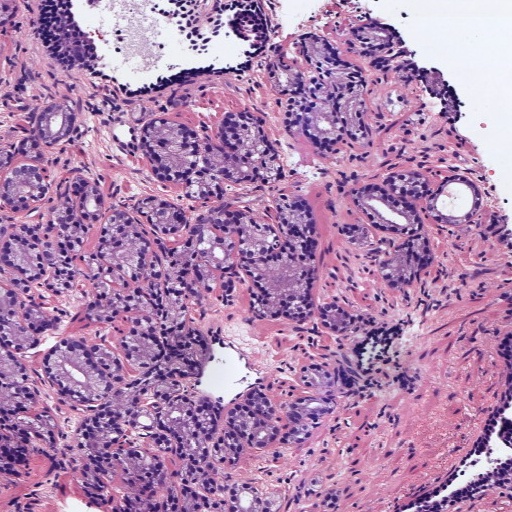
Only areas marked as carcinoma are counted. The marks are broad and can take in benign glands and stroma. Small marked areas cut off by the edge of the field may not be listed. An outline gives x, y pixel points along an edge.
Prostate needle biopsy, H&E, 10×.
Diagnosis: adenocarcinoma
Gleason pattern 4: under 5% of the tissue
Pattern 4:
30,0 0,0 0,89 12,69